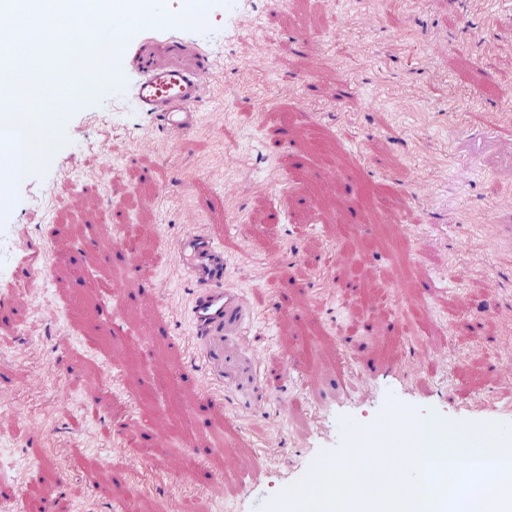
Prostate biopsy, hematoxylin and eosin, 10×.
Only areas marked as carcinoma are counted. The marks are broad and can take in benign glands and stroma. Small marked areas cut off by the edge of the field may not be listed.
No carcinoma. Benign prostate.